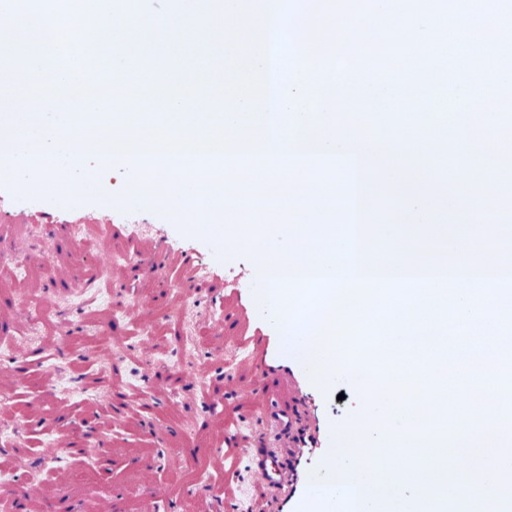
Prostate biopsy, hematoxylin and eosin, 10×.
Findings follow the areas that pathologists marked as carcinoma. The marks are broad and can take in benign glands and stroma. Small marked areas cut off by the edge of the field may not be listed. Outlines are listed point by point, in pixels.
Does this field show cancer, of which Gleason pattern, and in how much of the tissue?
No carcinoma. Benign prostate.